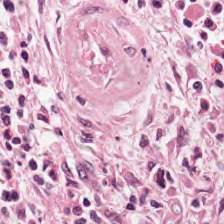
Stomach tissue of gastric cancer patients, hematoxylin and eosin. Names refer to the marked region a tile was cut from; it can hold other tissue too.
Region of stroma.
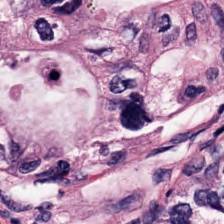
Region of tumor epithelium.
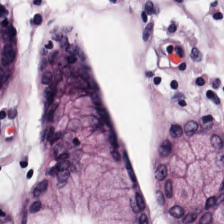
Region of normal mucosa.
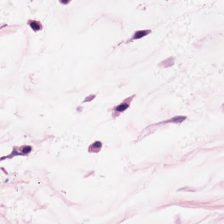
Region of mucus.